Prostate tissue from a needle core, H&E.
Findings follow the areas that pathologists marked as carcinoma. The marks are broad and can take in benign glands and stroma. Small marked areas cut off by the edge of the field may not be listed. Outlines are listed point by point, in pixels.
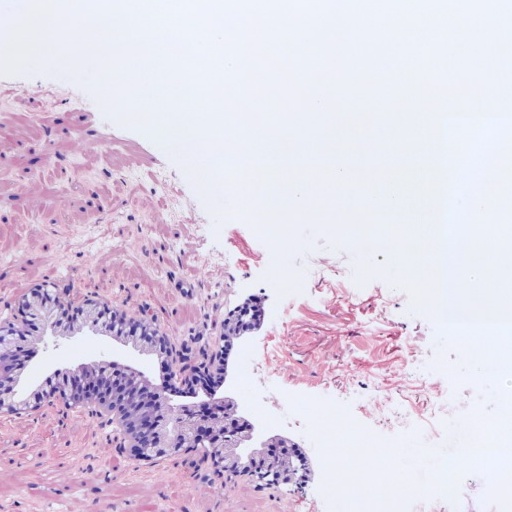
No carcinoma. Benign prostate.